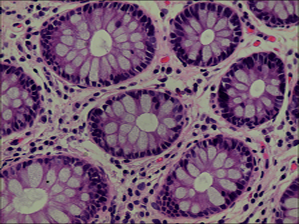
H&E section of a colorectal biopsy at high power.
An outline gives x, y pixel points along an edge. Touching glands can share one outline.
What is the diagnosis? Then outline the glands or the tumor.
Benign colorectal glands without dysplasia.
Crypts:
0,64 0,135 7,135 27,121 32,123 40,87 20,67
105,184 95,168 77,158 17,163 0,173 0,223 85,223 105,199
135,4 102,2 68,11 41,31 42,57 73,84 109,85 133,76 148,64 155,47 150,19
176,99 157,91 129,90 108,100 102,110 93,108 88,114 94,139 123,161 158,154 181,130 183,109
242,143 216,135 184,152 180,166 160,191 162,210 173,216 198,216 230,205 252,169
196,3 177,14 171,41 184,65 214,65 228,56 237,44 239,19 227,8
272,53 254,53 234,63 222,78 218,99 222,115 228,121 253,127 274,119 282,103 284,82 282,63
250,0 252,12 265,21 283,24 298,21 298,0